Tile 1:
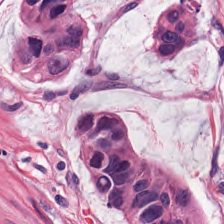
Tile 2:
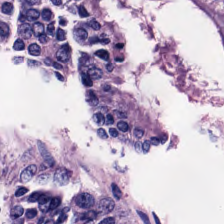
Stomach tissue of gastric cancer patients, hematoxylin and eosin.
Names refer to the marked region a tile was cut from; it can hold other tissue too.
Tile 1: tumor epithelium.
Tile 2: tumor epithelium.